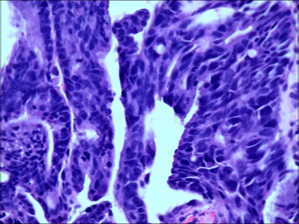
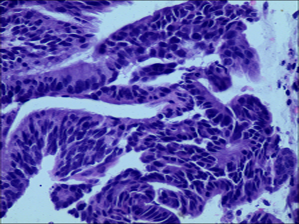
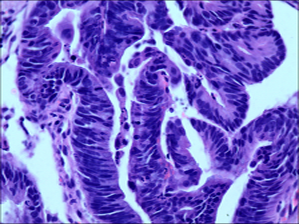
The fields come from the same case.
Colorectal biopsy, H&E, 400×.
The findings are those of colorectal adenocarcinoma.